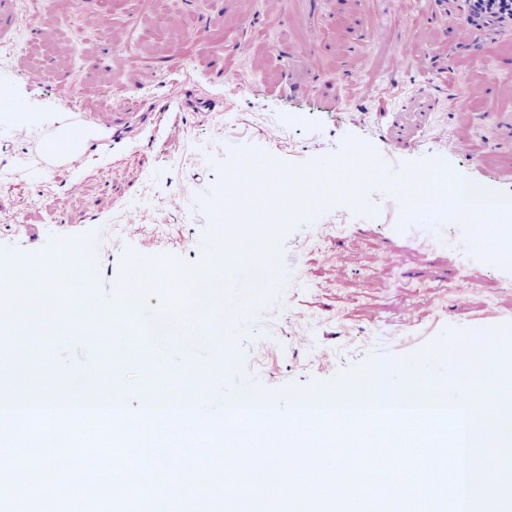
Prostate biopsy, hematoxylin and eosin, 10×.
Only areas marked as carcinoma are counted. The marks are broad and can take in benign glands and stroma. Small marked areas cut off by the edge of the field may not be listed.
No carcinoma. Benign prostate.